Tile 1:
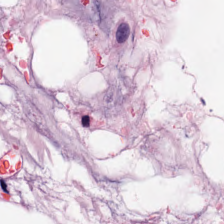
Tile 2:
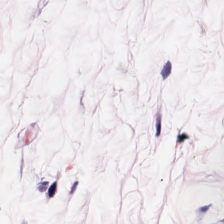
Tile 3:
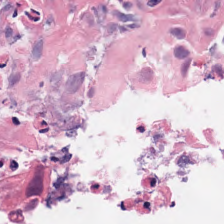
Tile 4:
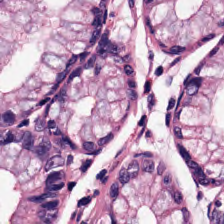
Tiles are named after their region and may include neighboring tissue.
Gastric cancer specimens, H&E, small tiles scanned at 20×.
Tile 1: mucin.
Tile 2: mucin.
Tile 3: debris.
Tile 4: normal gastric mucosa.